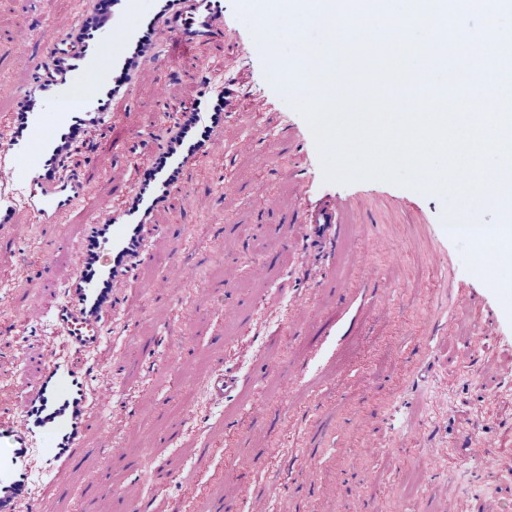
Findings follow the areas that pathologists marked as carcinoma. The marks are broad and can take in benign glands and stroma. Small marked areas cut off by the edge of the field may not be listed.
Prostate biopsy, hematoxylin and eosin, 10×.
No carcinoma. Benign prostate.